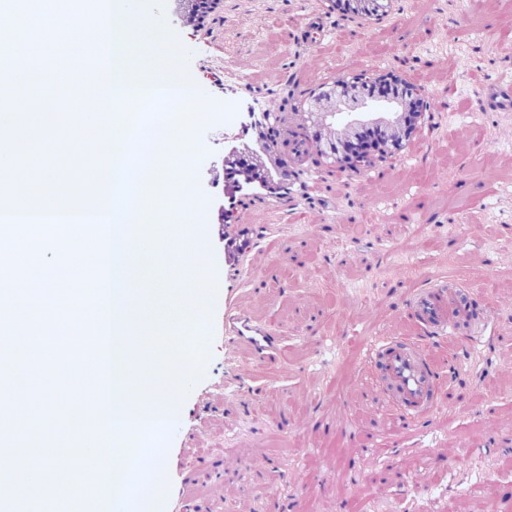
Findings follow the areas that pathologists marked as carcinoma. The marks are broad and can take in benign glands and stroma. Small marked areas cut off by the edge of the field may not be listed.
Prostate biopsy, hematoxylin and eosin, 10×.
Benign prostatic tissue; no carcinoma.